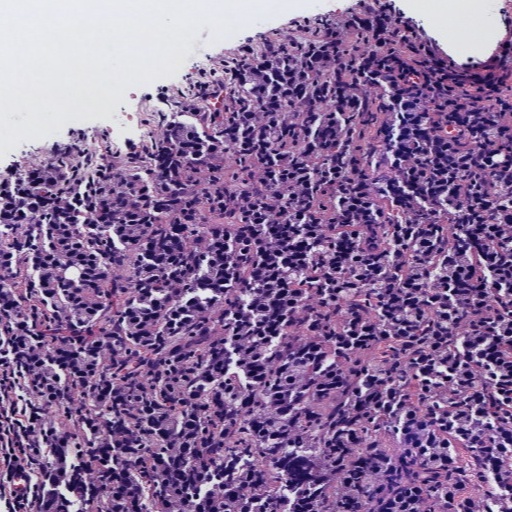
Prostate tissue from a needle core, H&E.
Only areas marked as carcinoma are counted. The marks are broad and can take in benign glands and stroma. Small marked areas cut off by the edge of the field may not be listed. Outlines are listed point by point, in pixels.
Adenocarcinoma of the prostate, Gleason pattern 5 in nearly all of the tissue.
Pattern 5:
(511, 0) (467, 55) (402, 0) (296, 13) (132, 89) (133, 134) (70, 124) (0, 162) (0, 511) (511, 511)